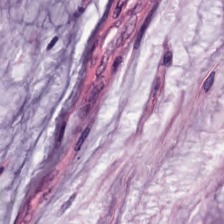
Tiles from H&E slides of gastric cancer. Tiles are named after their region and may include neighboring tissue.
Mucus.
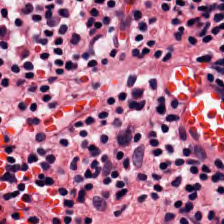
Lymphocyte aggregate.
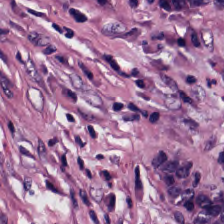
Stroma.
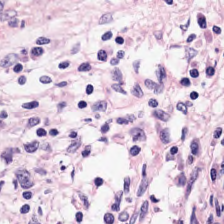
Stroma.
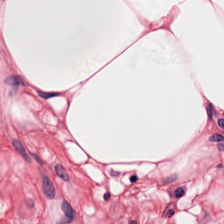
Adipose tissue.
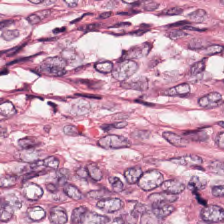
Tumor epithelium.